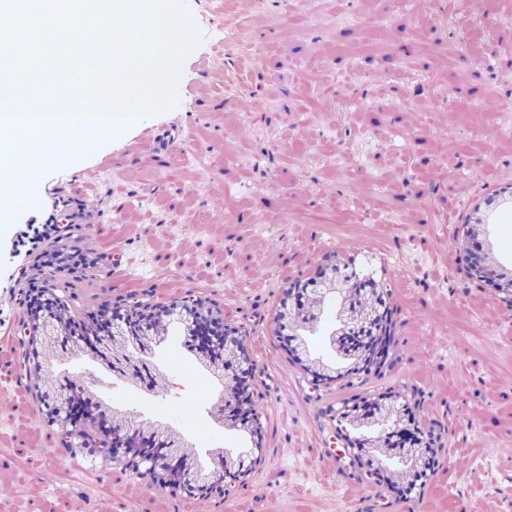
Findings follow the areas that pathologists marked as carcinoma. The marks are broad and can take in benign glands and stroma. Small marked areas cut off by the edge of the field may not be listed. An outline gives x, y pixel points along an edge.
Prostate biopsy, hematoxylin and eosin, 10×.
No carcinoma. Benign prostate.